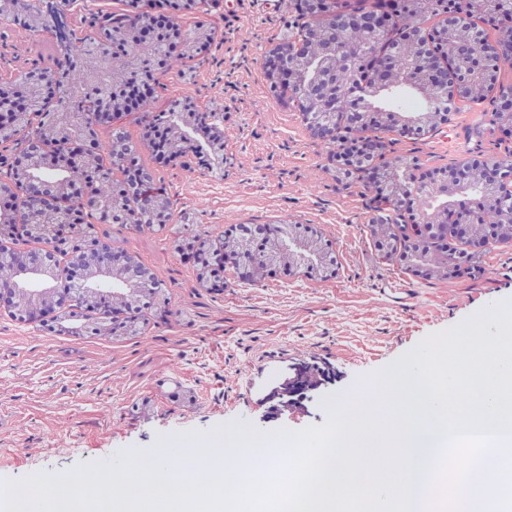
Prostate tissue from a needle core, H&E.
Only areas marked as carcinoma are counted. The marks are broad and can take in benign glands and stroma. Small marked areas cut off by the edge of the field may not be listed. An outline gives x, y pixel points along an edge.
Adenocarcinoma of the prostate, Gleason pattern 4 in about 70% of the tissue.
Pattern 4:
0,0 3,339 94,350 336,287 324,228 191,216 238,178 203,74 250,0
267,0 259,56 274,103 363,243 412,279 510,279 511,0